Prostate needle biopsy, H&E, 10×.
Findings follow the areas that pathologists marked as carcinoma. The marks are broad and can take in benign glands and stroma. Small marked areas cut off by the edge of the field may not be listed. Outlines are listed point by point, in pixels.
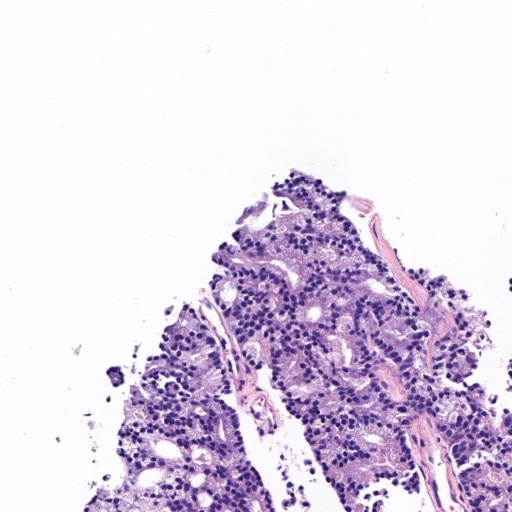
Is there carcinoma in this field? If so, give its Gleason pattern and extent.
Yes: adenocarcinoma, Gleason pattern 4.
Pattern 4 in about 60% of the tissue.
Cribriform glands are present.
Pattern 4:
(191, 309) (169, 334) (168, 354) (147, 381) (147, 401) (124, 434) (126, 482) (93, 511) (271, 511) (237, 418) (211, 402) (223, 385) (220, 350) (187, 313)
(305, 208) (237, 238) (217, 271) (216, 305) (243, 355) (310, 434) (349, 505) (380, 479) (412, 468) (405, 436) (438, 401) (430, 406) (432, 324) (346, 220)